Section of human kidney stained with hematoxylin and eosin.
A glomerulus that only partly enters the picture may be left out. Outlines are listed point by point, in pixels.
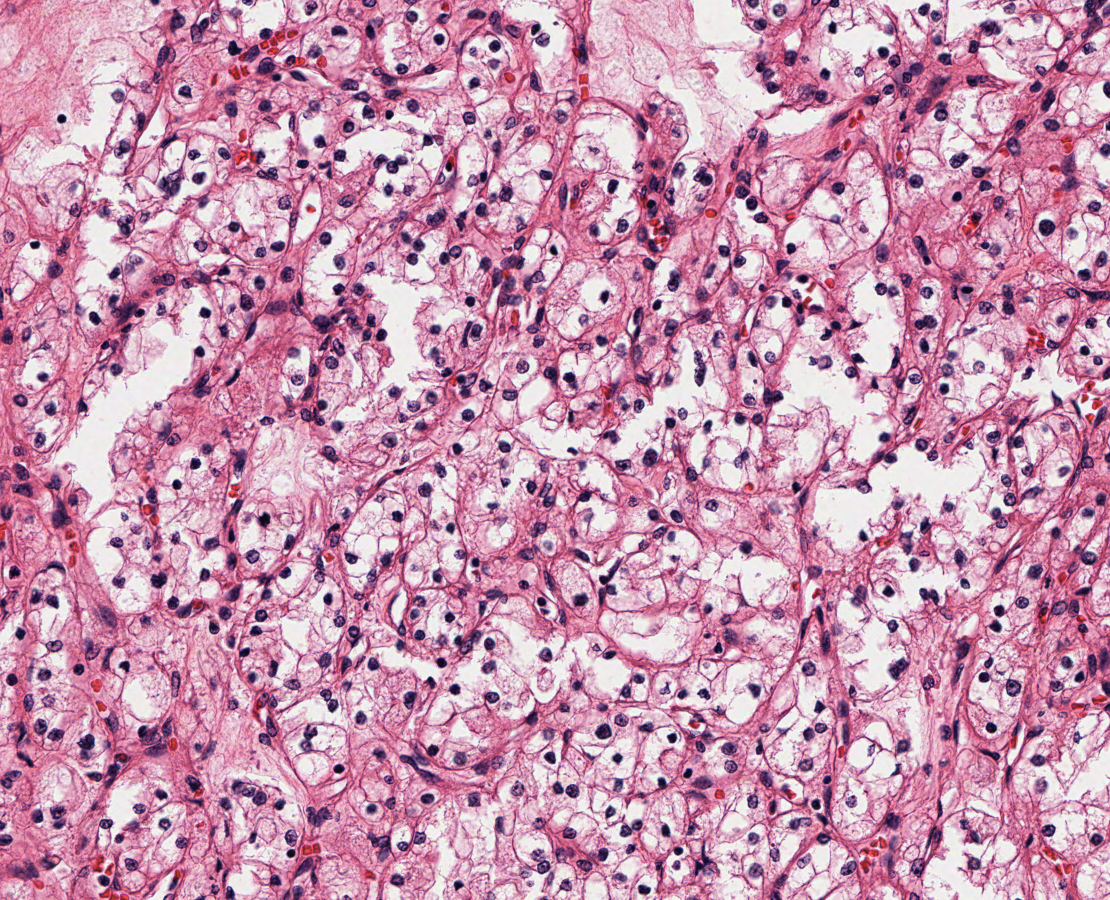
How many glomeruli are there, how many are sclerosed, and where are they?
No glomeruli in this field.